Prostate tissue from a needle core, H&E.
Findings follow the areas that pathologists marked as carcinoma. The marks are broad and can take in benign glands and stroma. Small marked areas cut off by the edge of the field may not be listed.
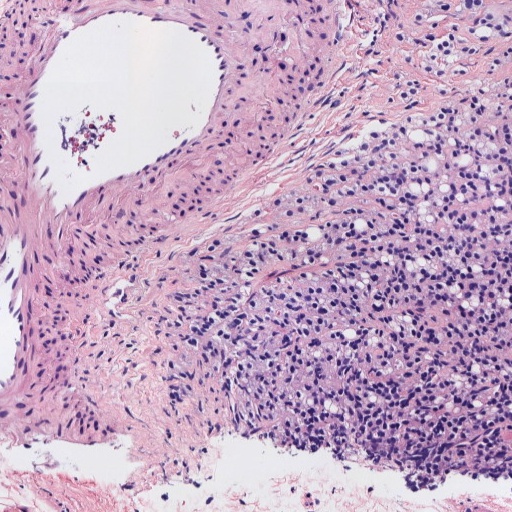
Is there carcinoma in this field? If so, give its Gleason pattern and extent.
Yes: adenocarcinoma, Gleason pattern 4.
Pattern 4 in about 45% of the tissue.